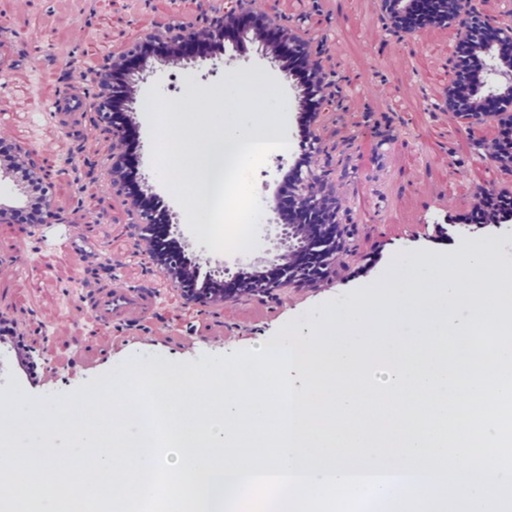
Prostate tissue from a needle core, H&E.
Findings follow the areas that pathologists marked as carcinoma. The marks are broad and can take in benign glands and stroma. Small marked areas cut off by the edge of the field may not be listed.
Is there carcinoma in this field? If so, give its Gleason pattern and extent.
Benign prostatic tissue; no carcinoma.